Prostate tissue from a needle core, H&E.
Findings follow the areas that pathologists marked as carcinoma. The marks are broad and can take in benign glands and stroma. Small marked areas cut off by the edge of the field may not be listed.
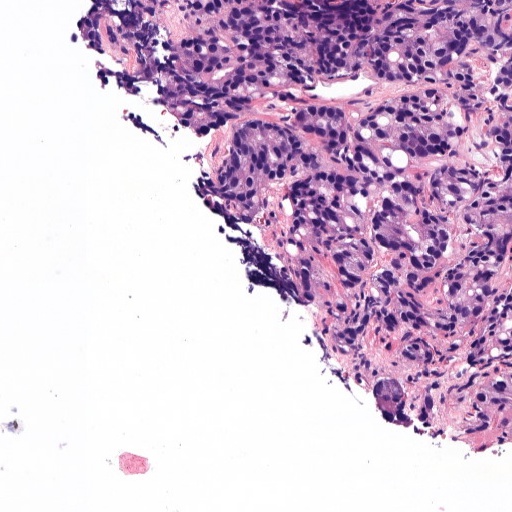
Prostatic adenocarcinoma, Gleason pattern 4 in about 35% of the tissue.
No cribriform glands.